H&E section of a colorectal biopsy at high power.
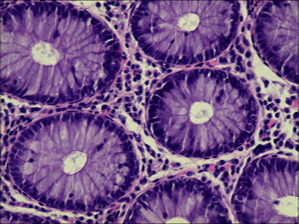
The tissue shows bland colorectal crypts without dysplasia.